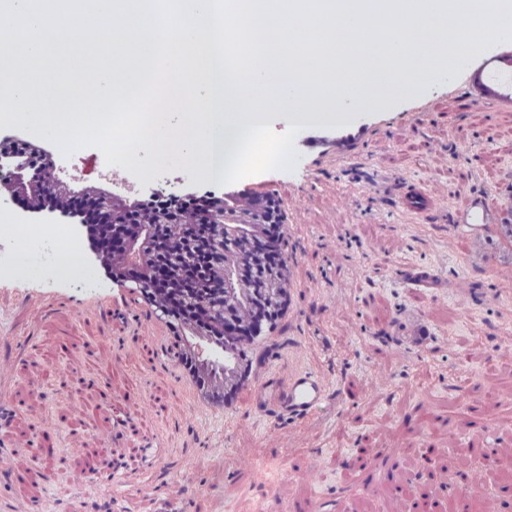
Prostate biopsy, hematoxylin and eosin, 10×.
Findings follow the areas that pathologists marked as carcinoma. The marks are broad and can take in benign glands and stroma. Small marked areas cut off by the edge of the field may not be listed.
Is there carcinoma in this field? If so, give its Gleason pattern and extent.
Yes: adenocarcinoma of the prostate, Gleason pattern 3.
Pattern 3 in under 5% of the tissue.